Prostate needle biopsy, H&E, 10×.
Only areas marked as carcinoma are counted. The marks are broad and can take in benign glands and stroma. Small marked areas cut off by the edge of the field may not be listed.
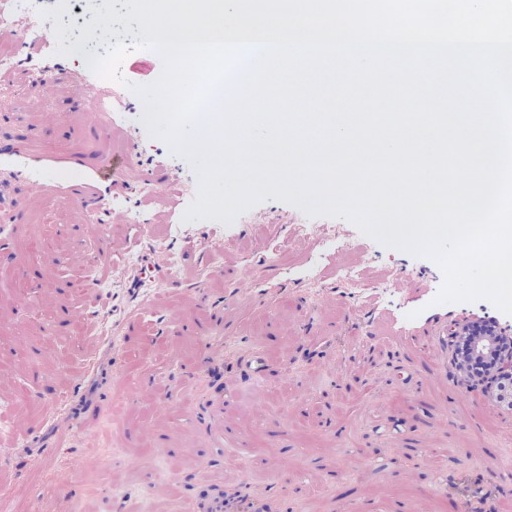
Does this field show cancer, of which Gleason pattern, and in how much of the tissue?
Benign prostatic tissue; no carcinoma.